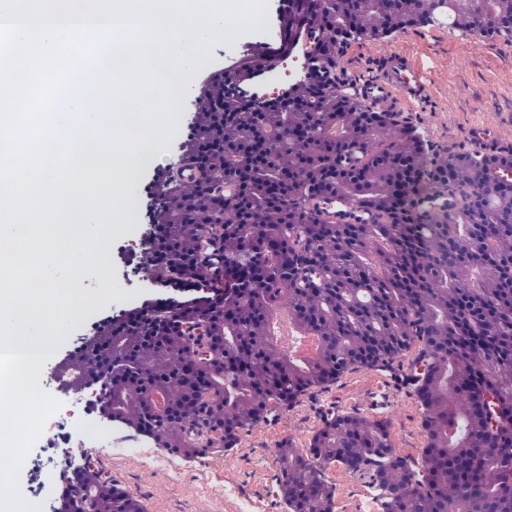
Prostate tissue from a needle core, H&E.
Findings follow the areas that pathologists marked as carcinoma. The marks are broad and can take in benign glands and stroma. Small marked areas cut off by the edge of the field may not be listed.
Adenocarcinoma, Gleason pattern 4 in about 80% of the tissue.
Cribriform glands are present.